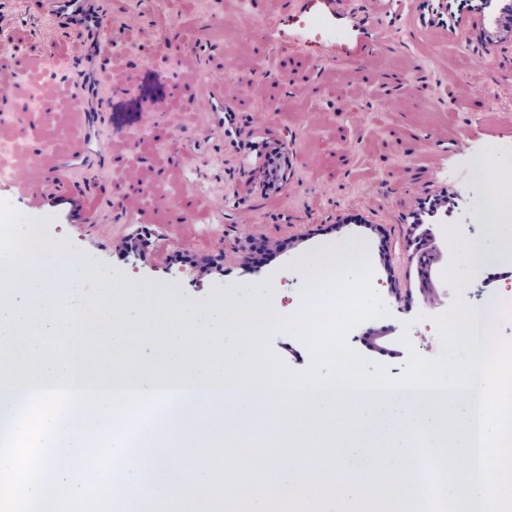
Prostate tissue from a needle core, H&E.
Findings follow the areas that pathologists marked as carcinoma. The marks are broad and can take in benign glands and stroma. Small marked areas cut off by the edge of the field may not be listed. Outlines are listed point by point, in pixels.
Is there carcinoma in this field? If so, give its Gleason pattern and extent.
No carcinoma. Benign prostate.